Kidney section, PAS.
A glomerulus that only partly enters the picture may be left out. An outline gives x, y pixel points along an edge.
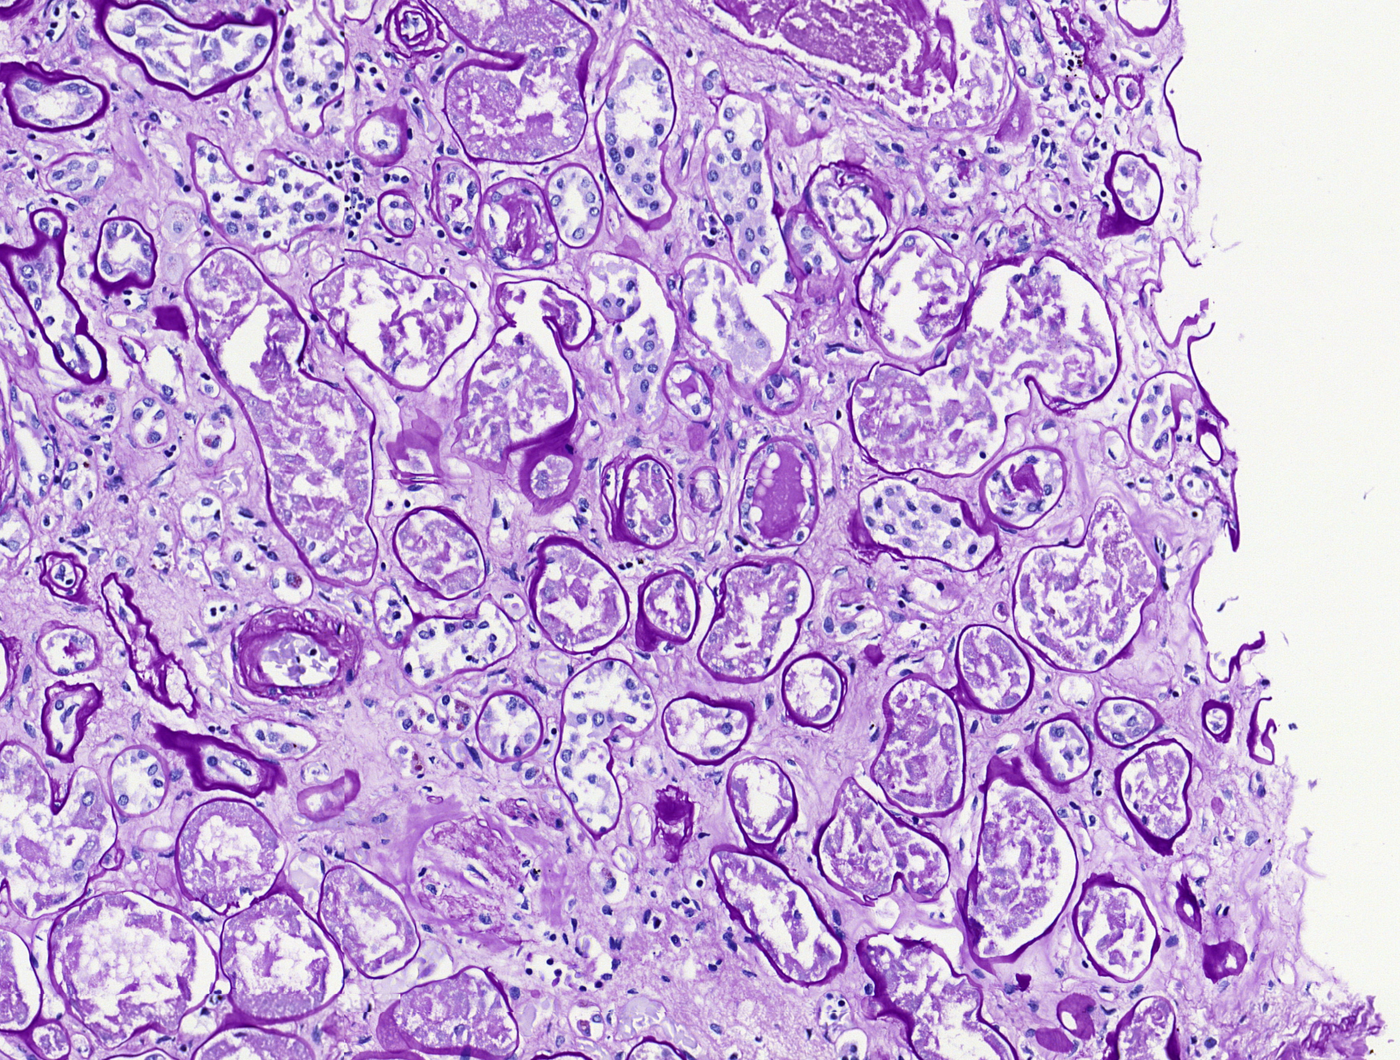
One sclerosed glomerulus.
Sclerosed:
- (666, 0) (679, 13) (807, 67) (873, 118) (940, 153) (1009, 115) (994, 0) (cut by the edge)